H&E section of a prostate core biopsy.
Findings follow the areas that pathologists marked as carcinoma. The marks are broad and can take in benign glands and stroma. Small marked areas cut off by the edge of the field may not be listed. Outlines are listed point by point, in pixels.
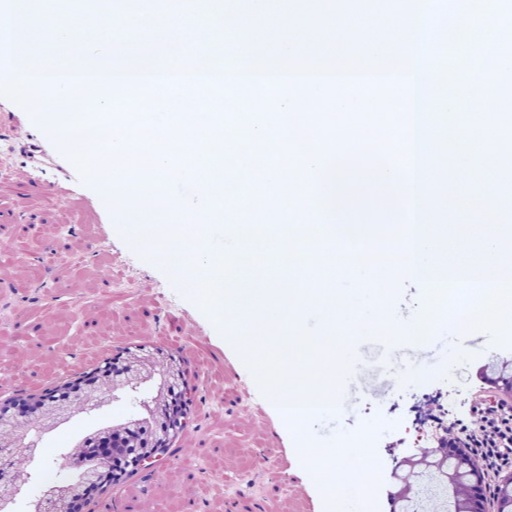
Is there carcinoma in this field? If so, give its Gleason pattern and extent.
Benign prostatic tissue; no carcinoma.